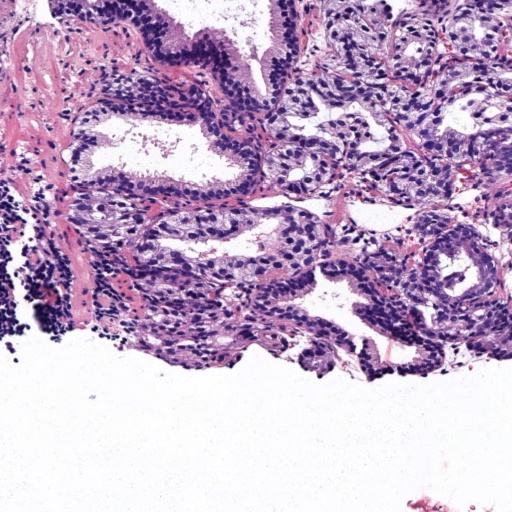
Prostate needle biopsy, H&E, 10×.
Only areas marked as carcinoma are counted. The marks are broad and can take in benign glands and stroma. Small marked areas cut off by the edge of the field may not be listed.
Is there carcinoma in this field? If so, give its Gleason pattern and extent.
Yes: prostatic adenocarcinoma, Gleason pattern 4.
Pattern 4 in about 40% of the tissue.